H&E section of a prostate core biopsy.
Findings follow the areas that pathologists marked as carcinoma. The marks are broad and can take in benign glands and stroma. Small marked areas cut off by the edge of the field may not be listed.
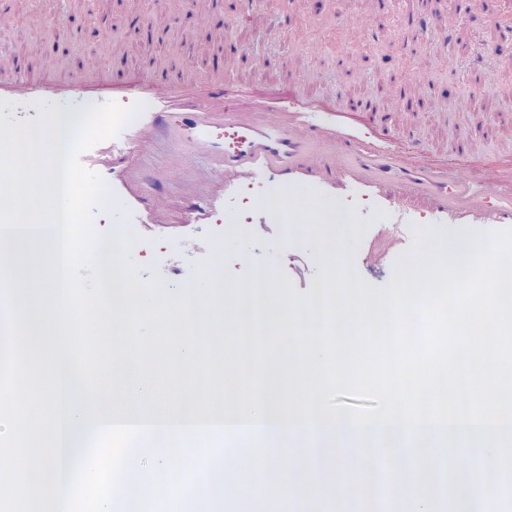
Benign prostatic tissue; no carcinoma.